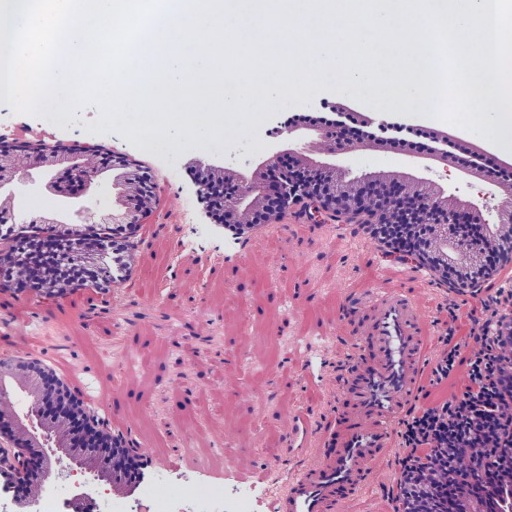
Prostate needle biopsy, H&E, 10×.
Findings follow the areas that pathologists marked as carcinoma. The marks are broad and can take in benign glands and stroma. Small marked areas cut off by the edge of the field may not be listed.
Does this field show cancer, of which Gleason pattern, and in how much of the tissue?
Benign prostatic tissue; no carcinoma.